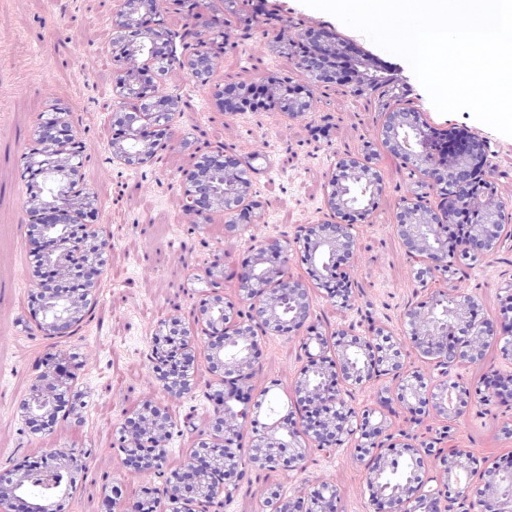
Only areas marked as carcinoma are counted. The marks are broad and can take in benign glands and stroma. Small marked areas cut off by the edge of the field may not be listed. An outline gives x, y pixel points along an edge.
Prostate needle biopsy, H&E, 10×.
Diagnosis: prostatic adenocarcinoma
Gleason pattern 4: about 45% of the tissue
Gleason pattern 3: about 5% of the tissue
Pattern 4:
30,113 17,292 31,332 79,342 102,377 122,462 100,511 366,511 408,364 376,310 316,320 302,336 311,353 277,383 216,388 198,372 189,303 256,304 292,278 273,205 251,199 246,161 206,148 193,88 119,119 82,100
511,279 499,287 492,349 463,405 467,432 476,440 497,442 479,471 473,498 476,511 511,511
Pattern 3:
383,167 346,154 334,164 333,195 322,214 300,224 291,244 300,270 282,294 250,311 216,296 197,302 195,321 206,345 202,362 208,385 240,385 259,376 276,347 301,336 321,314 359,302 360,291 347,274 347,263 357,247 353,230 390,199 391,182